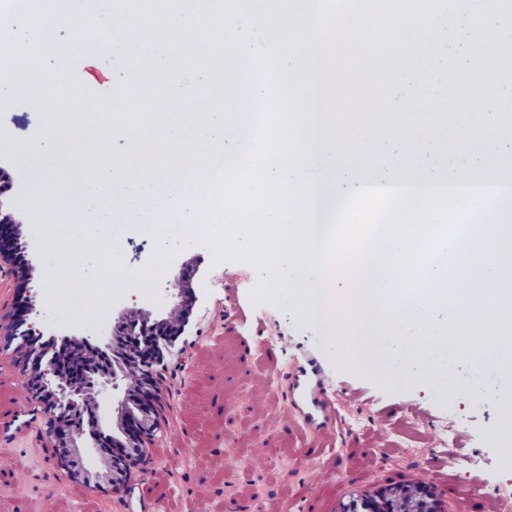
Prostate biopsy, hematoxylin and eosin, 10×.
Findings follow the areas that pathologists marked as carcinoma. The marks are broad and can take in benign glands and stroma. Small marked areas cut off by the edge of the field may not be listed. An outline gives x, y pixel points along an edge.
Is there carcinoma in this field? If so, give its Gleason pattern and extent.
Benign prostatic tissue; no carcinoma.